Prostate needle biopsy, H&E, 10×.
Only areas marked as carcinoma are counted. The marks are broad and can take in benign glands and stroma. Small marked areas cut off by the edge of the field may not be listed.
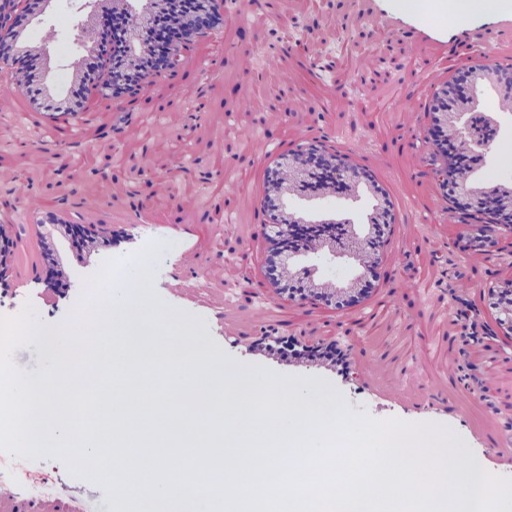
No carcinoma. Benign prostate.